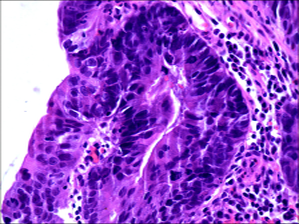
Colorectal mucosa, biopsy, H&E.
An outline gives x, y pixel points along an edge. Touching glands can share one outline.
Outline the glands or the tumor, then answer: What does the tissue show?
Glands:
60,0 59,43 70,73 32,134 3,220 63,223 52,201 75,167 79,128 108,115 118,146 85,180 83,220 177,223 223,180 247,131 246,102 227,63 163,0 141,7 114,39 108,29 93,37 82,30 100,0
263,0 274,12 288,41 294,49 297,49 298,0
287,104 283,107 280,163 287,184 298,191 298,104
High-grade intraepithelial neoplasia.